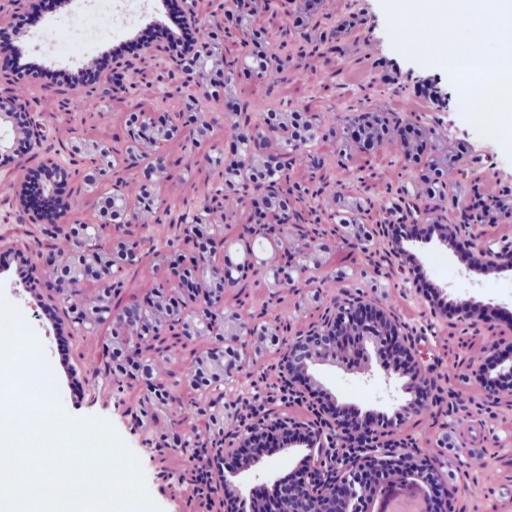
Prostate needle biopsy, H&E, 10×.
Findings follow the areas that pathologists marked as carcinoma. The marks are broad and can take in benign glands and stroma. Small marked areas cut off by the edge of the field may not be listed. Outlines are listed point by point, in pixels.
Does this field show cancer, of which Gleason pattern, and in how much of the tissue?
Yes: prostatic adenocarcinoma, Gleason patterns 4 and 5.
Pattern 4 in about 20% and pattern 5 in about 10% of the tissue.
Cribriform pattern: absent.
Pattern 4:
369,220 343,212 194,239 142,209 128,185 110,183 77,206 69,191 56,211 55,246 43,244 80,283 62,300 72,344 127,394 162,398 164,453 180,462 245,423 235,387 293,340 278,298 340,259 376,251 381,237
Pattern 5:
320,129 313,115 297,106 258,112 238,73 225,68 219,78 219,104 213,120 196,93 184,92 178,100 177,124 153,110 128,110 122,119 121,137 69,134 63,145 93,166 76,180 83,193 128,167 136,167 142,208 158,215 179,189 190,185 199,208 207,211 281,185 294,173 295,155 310,153 320,144
281,30 284,39 299,51 317,55 322,48 348,40 358,32 365,31 372,23 370,11 366,7 344,11 330,23 316,28 311,22 322,0 289,0